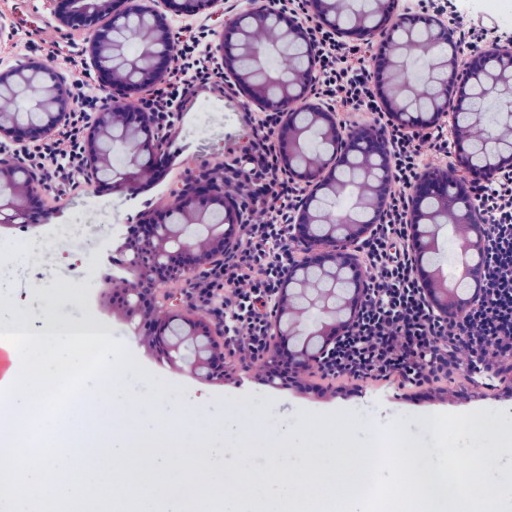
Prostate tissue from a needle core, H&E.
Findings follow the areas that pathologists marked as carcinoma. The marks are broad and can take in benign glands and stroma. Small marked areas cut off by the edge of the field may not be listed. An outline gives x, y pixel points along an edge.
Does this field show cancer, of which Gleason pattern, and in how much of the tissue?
Benign prostatic tissue; no carcinoma.